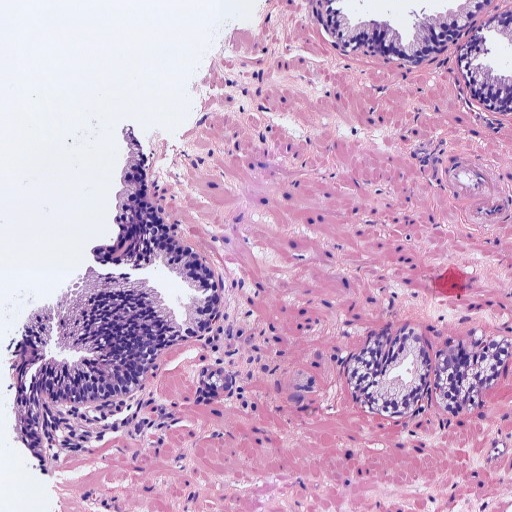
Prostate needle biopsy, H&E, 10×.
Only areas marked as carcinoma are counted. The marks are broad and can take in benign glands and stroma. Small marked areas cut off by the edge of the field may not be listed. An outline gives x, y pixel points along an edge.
Benign prostatic tissue; no carcinoma.